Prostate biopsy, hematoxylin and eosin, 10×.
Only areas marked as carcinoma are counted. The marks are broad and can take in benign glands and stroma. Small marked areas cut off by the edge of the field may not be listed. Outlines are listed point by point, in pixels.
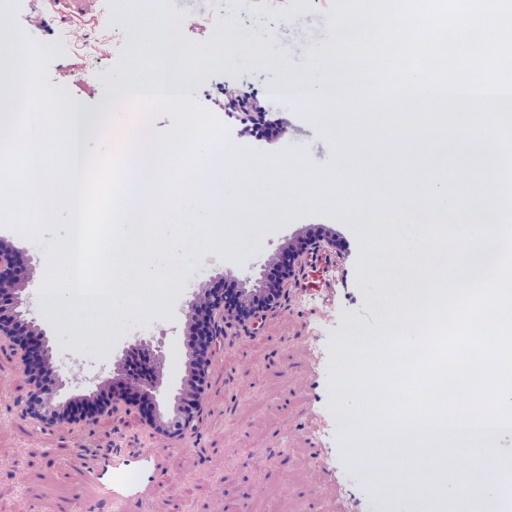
No carcinoma. Benign prostate.